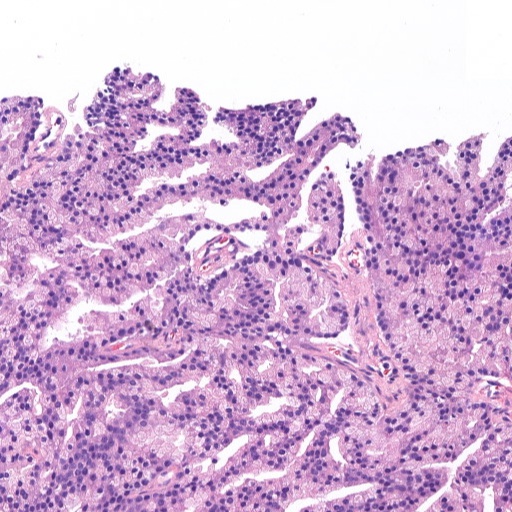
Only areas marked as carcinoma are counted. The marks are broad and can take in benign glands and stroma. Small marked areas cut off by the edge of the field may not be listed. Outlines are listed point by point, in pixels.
Prostate tissue from a needle core, H&E.
Adenocarcinoma of the prostate, Gleason pattern 4 in nearly all of the tissue.
Pattern 4:
0,99 0,511 511,511 511,143 384,166 364,255 320,276 301,186 326,135 296,115 85,133